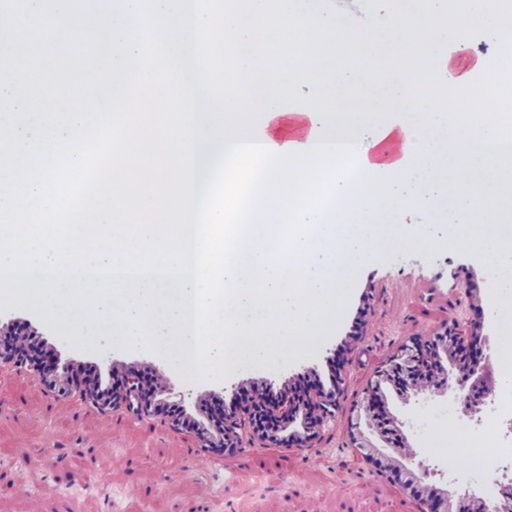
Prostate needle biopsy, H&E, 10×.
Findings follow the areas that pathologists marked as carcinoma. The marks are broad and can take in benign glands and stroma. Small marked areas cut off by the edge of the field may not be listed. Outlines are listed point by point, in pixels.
Benign prostatic tissue; no carcinoma.